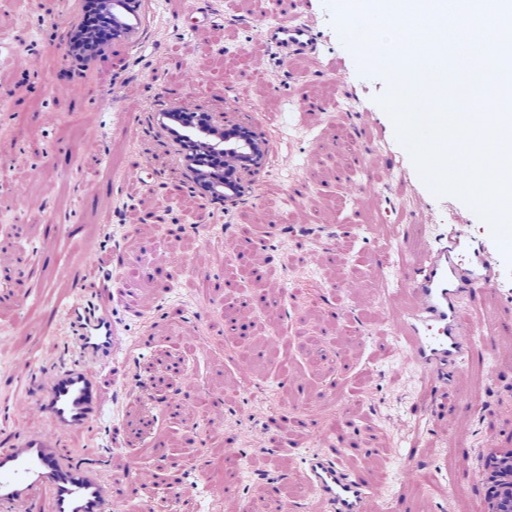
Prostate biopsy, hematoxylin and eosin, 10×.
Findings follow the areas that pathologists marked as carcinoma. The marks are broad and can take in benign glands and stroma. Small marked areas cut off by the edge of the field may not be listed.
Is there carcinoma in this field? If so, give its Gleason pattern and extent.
Benign prostatic tissue; no carcinoma.